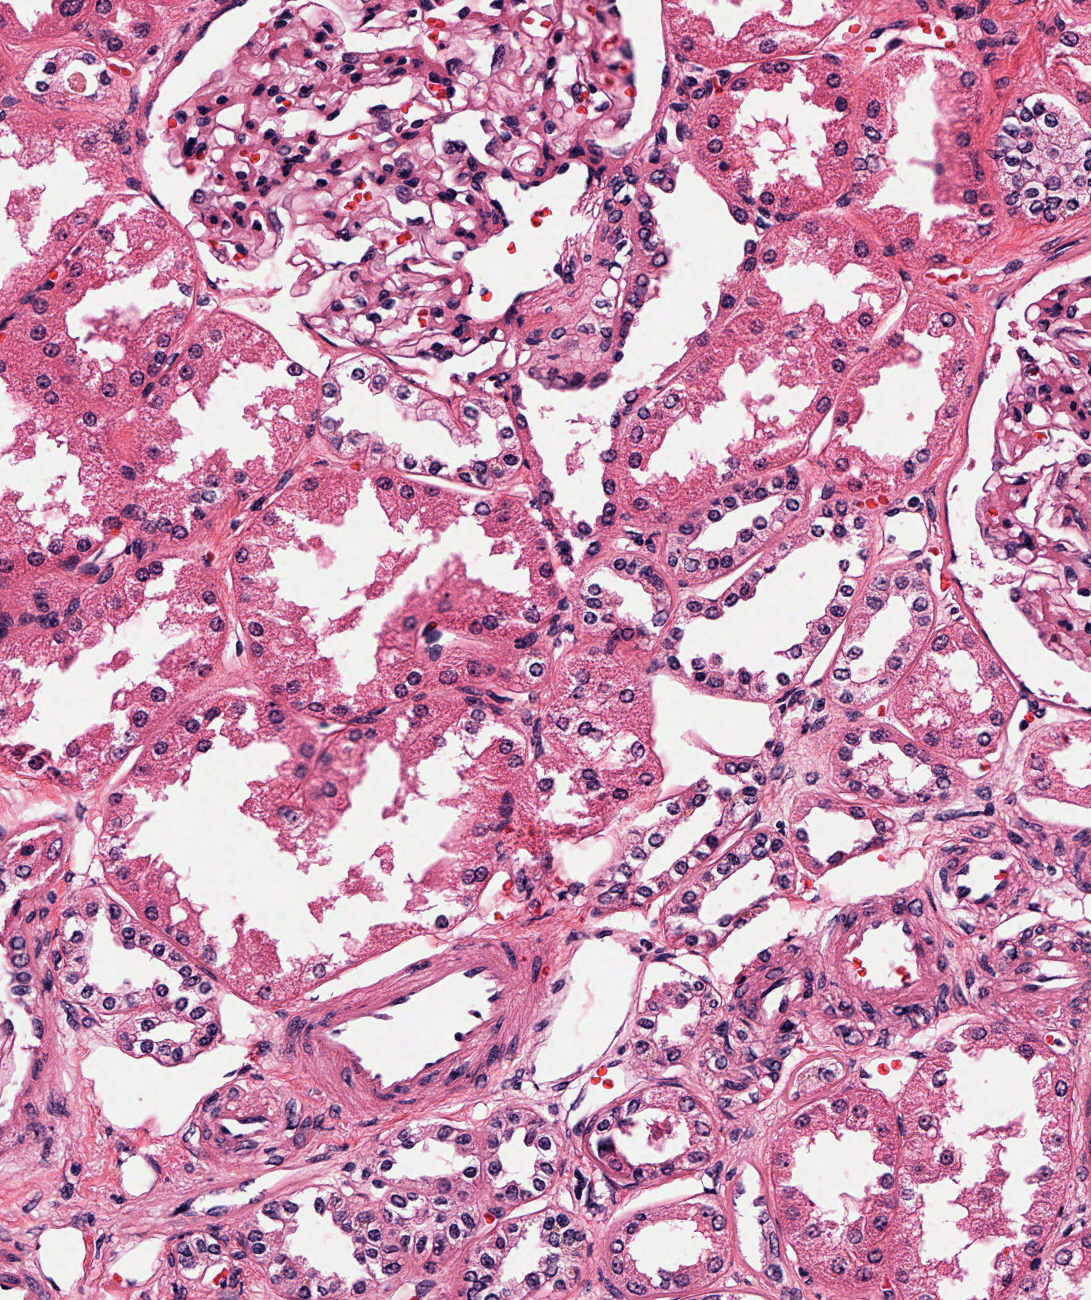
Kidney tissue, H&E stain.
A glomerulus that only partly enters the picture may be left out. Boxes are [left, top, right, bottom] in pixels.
Normal glomerulus: [126, 0, 684, 445] (cut by the edge)
Normal glomerulus: [936, 235, 1090, 746] (cut by the edge)
2 glomeruli, none sclerosed.